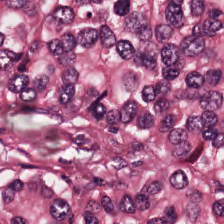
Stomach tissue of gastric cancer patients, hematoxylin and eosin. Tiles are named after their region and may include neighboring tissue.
Tissue type: tumor epithelium.
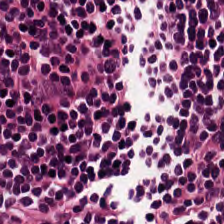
Tissue type: lymphocyte aggregate.
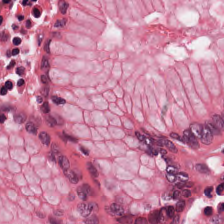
Tissue type: normal mucosa.
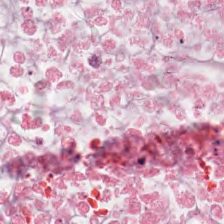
Tissue type: debris.
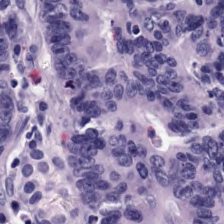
Tissue type: tumor epithelium.
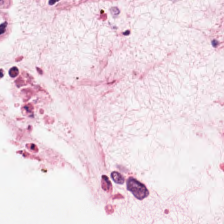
Tissue type: mucus.